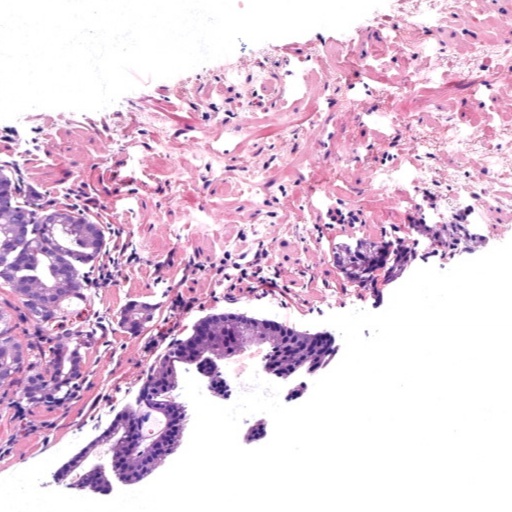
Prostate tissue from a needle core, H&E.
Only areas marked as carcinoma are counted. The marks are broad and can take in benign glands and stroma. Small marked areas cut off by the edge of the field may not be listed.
Adenocarcinoma of the prostate, Gleason pattern 3 in about 5% of the tissue.